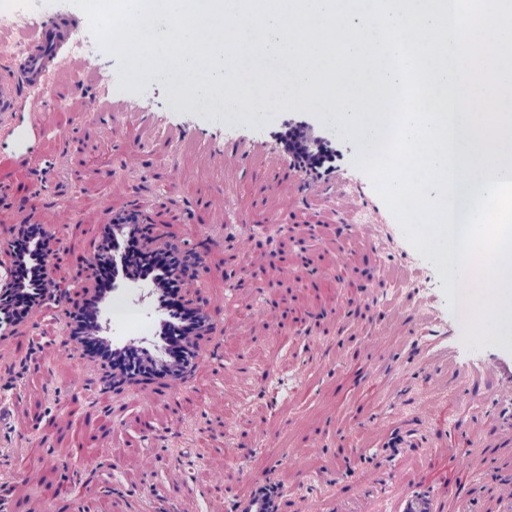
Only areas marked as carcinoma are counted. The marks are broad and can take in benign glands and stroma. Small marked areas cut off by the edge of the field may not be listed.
Prostate needle biopsy, H&E, 10×.
No carcinoma. Benign prostate.